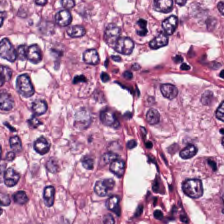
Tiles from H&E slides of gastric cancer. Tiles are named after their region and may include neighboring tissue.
Region of tumor epithelium.
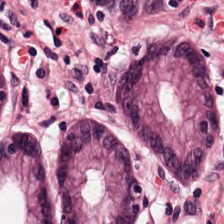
Region of normal mucosa.
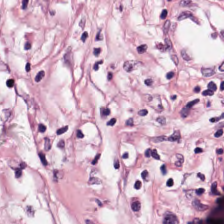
Region of stroma.
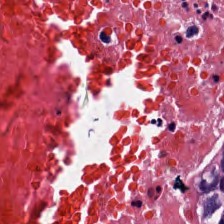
Region of debris.
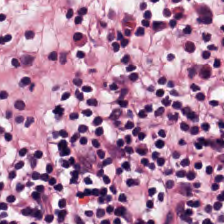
Region of lymphocyte aggregate.
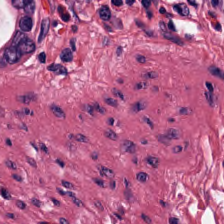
Region of muscle.
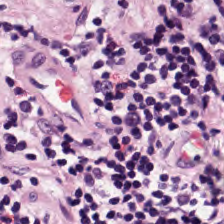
Region of lymphocyte aggregate.
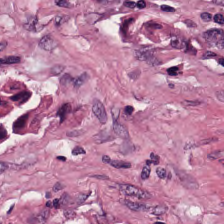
Region of stroma.